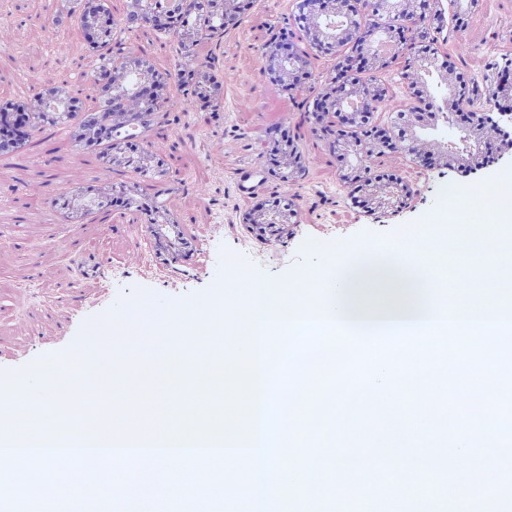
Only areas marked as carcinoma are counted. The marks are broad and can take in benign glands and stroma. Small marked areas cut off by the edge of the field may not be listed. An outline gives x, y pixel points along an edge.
Prostate biopsy, hematoxylin and eosin, 10×.
Adenocarcinoma, Gleason pattern 3 in nearly all of the tissue.
Pattern 3:
0,0 0,268 174,291 217,234 281,267 302,231 384,228 511,157 511,0